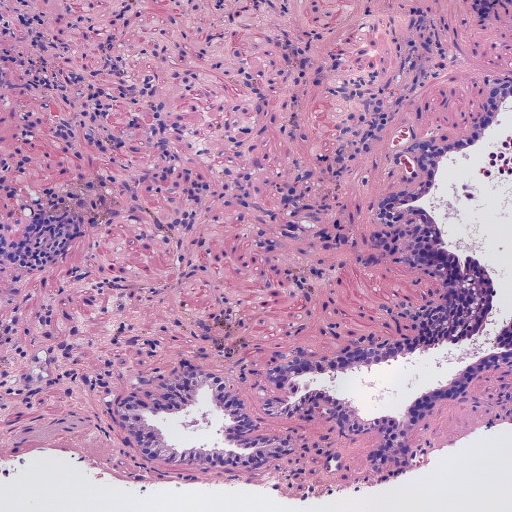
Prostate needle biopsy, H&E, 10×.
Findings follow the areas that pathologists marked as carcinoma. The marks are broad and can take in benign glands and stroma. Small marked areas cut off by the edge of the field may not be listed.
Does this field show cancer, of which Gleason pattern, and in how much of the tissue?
No carcinoma. Benign prostate.